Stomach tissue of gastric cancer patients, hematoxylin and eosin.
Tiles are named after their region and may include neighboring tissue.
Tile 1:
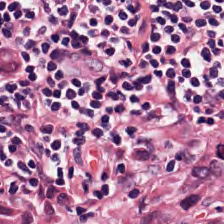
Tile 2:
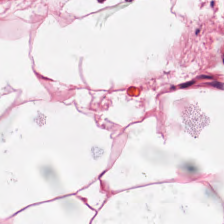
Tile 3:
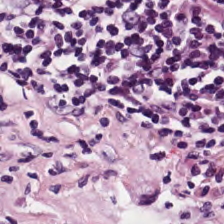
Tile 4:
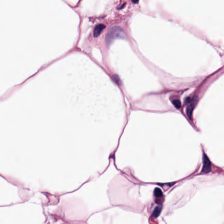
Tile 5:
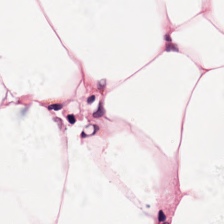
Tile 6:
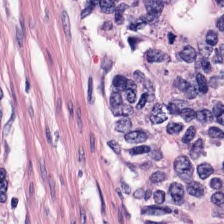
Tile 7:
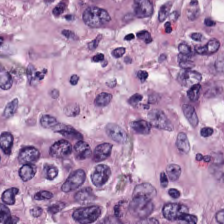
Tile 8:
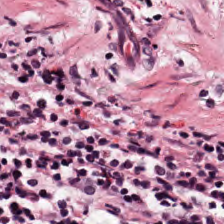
Tile 1: lymphocyte aggregate.
Tile 2: adipose tissue.
Tile 3: lymphocyte aggregate.
Tile 4: adipose tissue.
Tile 5: adipose tissue.
Tile 6: tumor epithelium.
Tile 7: tumor epithelium.
Tile 8: lymphocyte aggregate.